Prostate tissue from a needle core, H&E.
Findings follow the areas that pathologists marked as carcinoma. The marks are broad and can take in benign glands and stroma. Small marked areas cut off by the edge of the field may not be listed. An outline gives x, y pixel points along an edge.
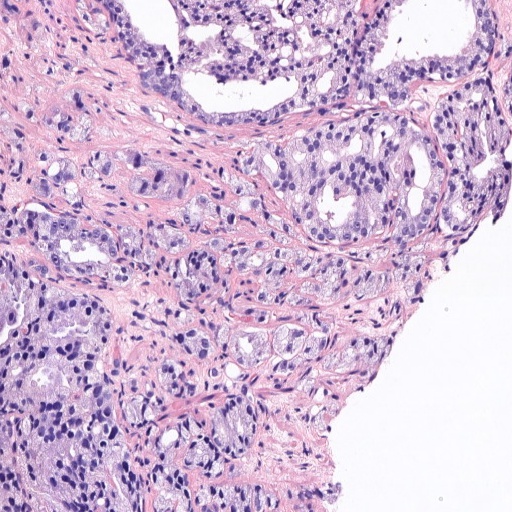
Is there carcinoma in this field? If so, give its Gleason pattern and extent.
Yes: adenocarcinoma, Gleason pattern 4.
Pattern 4 in about 20% of the tissue.
Cribriform glands are present.
Pattern 4:
(0, 417) (0, 511) (27, 511) (26, 498) (22, 493) (16, 468) (18, 455) (16, 438) (4, 418)
(89, 0) (123, 40) (139, 91) (202, 123) (268, 126) (345, 95) (357, 0) (164, 0) (173, 41) (149, 39) (127, 0)
(445, 184) (428, 122) (396, 108) (258, 142) (236, 161) (239, 171) (261, 175) (311, 242) (332, 248) (382, 234) (412, 242) (432, 224)